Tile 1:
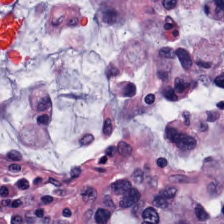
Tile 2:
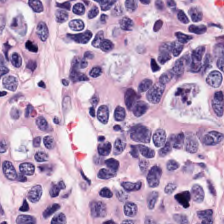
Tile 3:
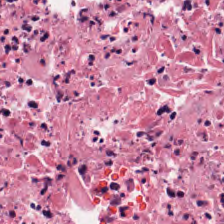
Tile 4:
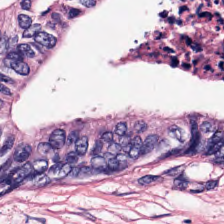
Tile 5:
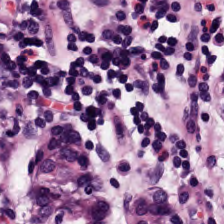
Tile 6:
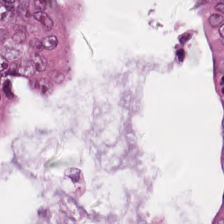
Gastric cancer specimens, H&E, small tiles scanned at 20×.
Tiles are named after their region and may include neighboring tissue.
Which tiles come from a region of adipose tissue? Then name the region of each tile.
None of them.
Tile 1: tumor epithelium.
Tile 2: tumor epithelium.
Tile 3: debris.
Tile 4: tumor epithelium.
Tile 5: lymphocyte aggregate.
Tile 6: mucus.